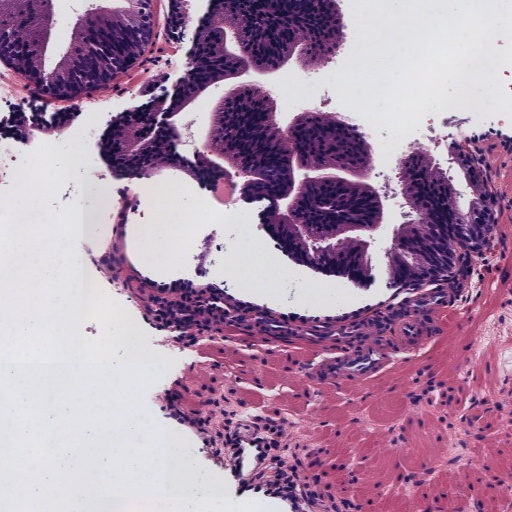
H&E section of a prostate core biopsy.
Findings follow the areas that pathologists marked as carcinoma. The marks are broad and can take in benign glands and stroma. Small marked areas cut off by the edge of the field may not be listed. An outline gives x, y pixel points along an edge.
Benign prostatic tissue; no carcinoma.